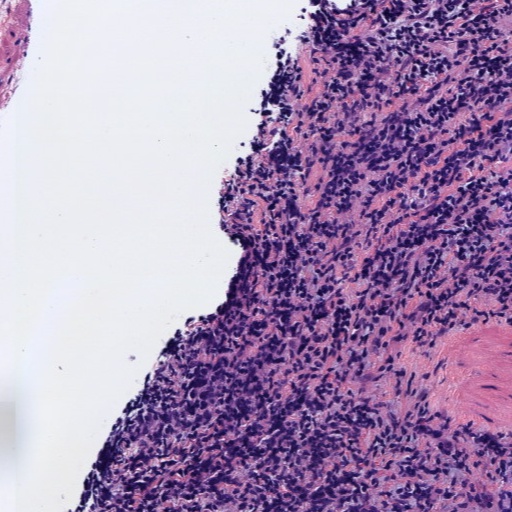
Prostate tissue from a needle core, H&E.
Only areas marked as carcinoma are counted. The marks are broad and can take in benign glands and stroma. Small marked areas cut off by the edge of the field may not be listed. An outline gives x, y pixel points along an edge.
Diagnosis: prostatic adenocarcinoma
Gleason pattern 5: about 75% of the tissue
Pattern 5:
511,0 378,0 312,43 284,137 281,233 159,386 127,483 173,486 378,422 431,333 495,294 511,255
511,443 358,456 223,488 163,511 511,511